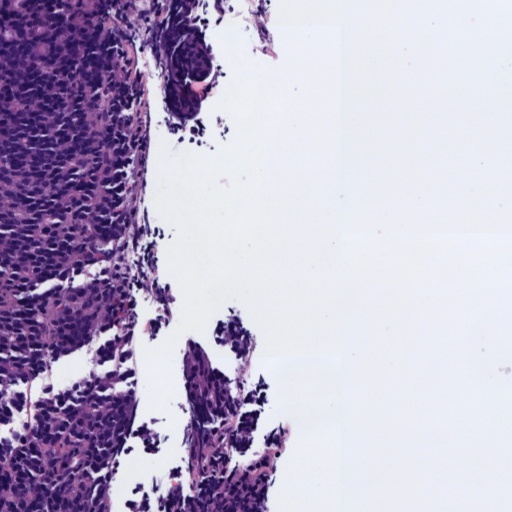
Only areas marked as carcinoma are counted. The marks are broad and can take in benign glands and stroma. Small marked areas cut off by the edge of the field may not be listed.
H&E section of a prostate core biopsy.
Diagnosis: prostatic adenocarcinoma
Gleason pattern 5: under 5% of the tissue